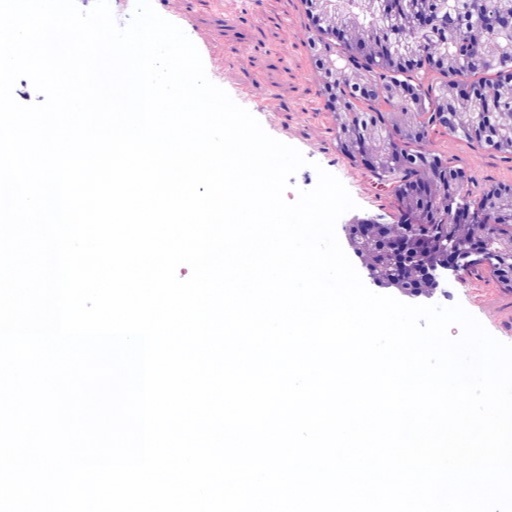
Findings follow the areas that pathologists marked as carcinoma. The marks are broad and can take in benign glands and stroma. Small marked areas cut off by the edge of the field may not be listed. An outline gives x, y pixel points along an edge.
Prostate needle biopsy, H&E, 10×.
Prostatic adenocarcinoma, Gleason pattern 4 in about 65% of the tissue.
Cribriform pattern: absent.
Pattern 4:
295,0 357,173 390,189 401,218 461,279 511,290 511,195 420,144 511,157 511,0